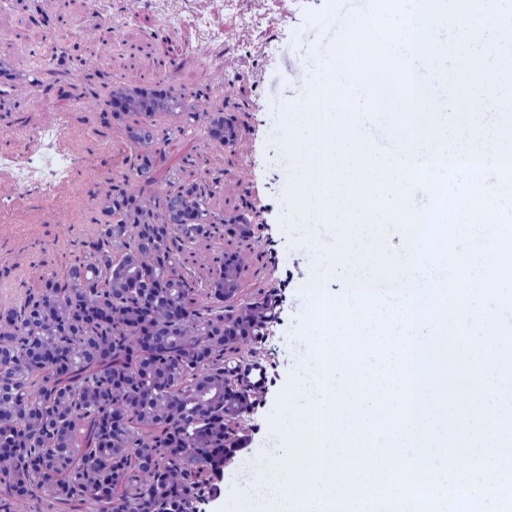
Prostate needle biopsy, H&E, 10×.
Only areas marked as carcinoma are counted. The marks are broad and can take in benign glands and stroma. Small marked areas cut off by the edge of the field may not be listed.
Prostatic adenocarcinoma, Gleason pattern 4 in about 55% of the tissue.
No cribriform glands.